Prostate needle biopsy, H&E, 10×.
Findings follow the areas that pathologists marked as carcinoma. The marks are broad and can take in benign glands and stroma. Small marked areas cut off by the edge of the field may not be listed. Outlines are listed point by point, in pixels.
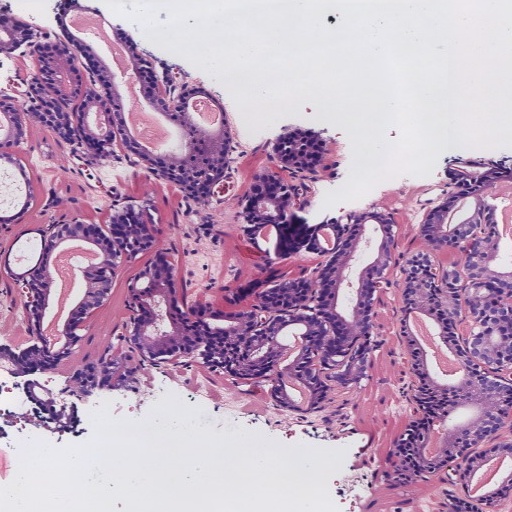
Diagnosis: prostatic adenocarcinoma
Gleason pattern 3: about 85% of the tissue
Pattern 3:
0,28 0,397 40,406 105,363 249,427 352,435 388,511 511,511 511,198 319,213 250,145